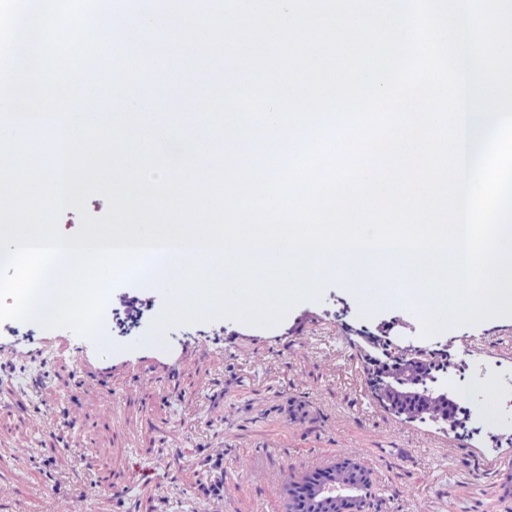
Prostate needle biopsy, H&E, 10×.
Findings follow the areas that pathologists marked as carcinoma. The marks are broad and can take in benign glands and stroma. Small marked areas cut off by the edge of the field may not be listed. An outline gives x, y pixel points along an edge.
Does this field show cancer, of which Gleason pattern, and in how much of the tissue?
Yes: prostatic adenocarcinoma, Gleason pattern 4.
Pattern 4 in about 15% of the tissue.
Pattern 4:
332,325 329,333 340,349 343,371 361,398 487,479 496,511 511,509 511,440 493,456 483,456 470,442 469,416 440,389 440,376 460,378 460,365 419,347 384,316 377,322 354,322 352,317